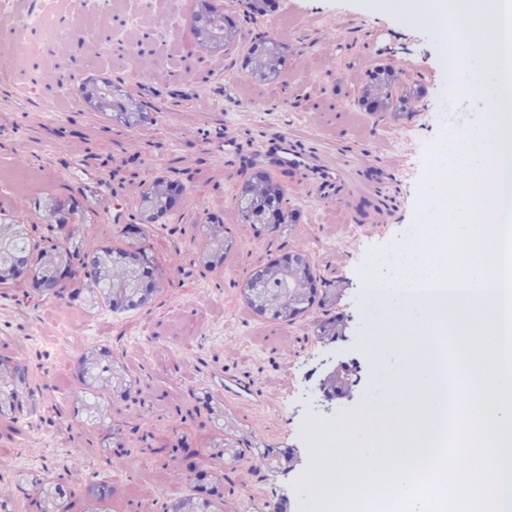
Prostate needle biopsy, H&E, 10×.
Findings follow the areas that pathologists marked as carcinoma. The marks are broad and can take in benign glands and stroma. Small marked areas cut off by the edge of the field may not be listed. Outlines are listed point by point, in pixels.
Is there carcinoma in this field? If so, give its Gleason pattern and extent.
Yes: adenocarcinoma, Gleason pattern 4.
Pattern 4 in about 35% of the tissue.
Cribriform pattern: absent.
Pattern 4:
0,355 2,422 14,423 28,417 63,417 81,430 99,433 98,444 102,451 122,461 179,463 186,470 188,489 163,511 226,511 225,503 231,492 227,474 238,465 245,448 274,482 284,480 297,468 299,455 295,455 292,445 248,430 227,406 209,392 193,388 197,408 217,433 210,438 210,455 189,442 158,437 137,422 115,419 109,410 133,402 138,385 133,370 102,342 93,342 85,349 77,385 72,391 41,386 32,378 23,361
77,81 77,93 85,109 126,140 127,162 134,174 132,183 147,186 148,191 121,209 100,188 84,189 83,193 76,184 61,181 47,186 30,212 0,209 0,287 18,280 30,265 29,283 39,296 53,293 75,274 76,279 63,298 77,317 89,322 106,317 137,317 158,302 164,289 156,236 191,252 198,272 205,280 216,283 227,272 234,254 229,221 236,220 255,237 263,251 261,263 238,286 244,308 272,326 305,322 322,346 329,347 345,338 350,331 348,310 334,304 342,277 334,272 312,273 308,260 284,246 284,240 300,222 300,213 266,167 248,172 238,184 233,210 201,213 190,238 174,238 164,229 164,220 189,193 189,184 153,175 142,161 137,134 144,123 158,120 168,101 197,100 198,73 192,73 190,85 182,91 147,84 126,89 120,83 103,79
15,477 20,493 33,511 119,511 116,504 117,488 112,475 93,475 90,478 92,509 81,503 81,494 77,488 50,480 38,467 21,467
192,5 189,24 190,41 195,52 193,71 198,71 207,59 223,58 228,59 258,88 271,86 277,81 296,81 303,86 304,82 284,66 284,51 277,41 255,36 240,43 256,19 272,8 270,0 243,0 240,8 229,15 223,14 209,1 198,1
432,89 425,88 424,79 408,62 375,65 353,94 338,100 338,104 350,107 380,129 403,131 413,129 425,117